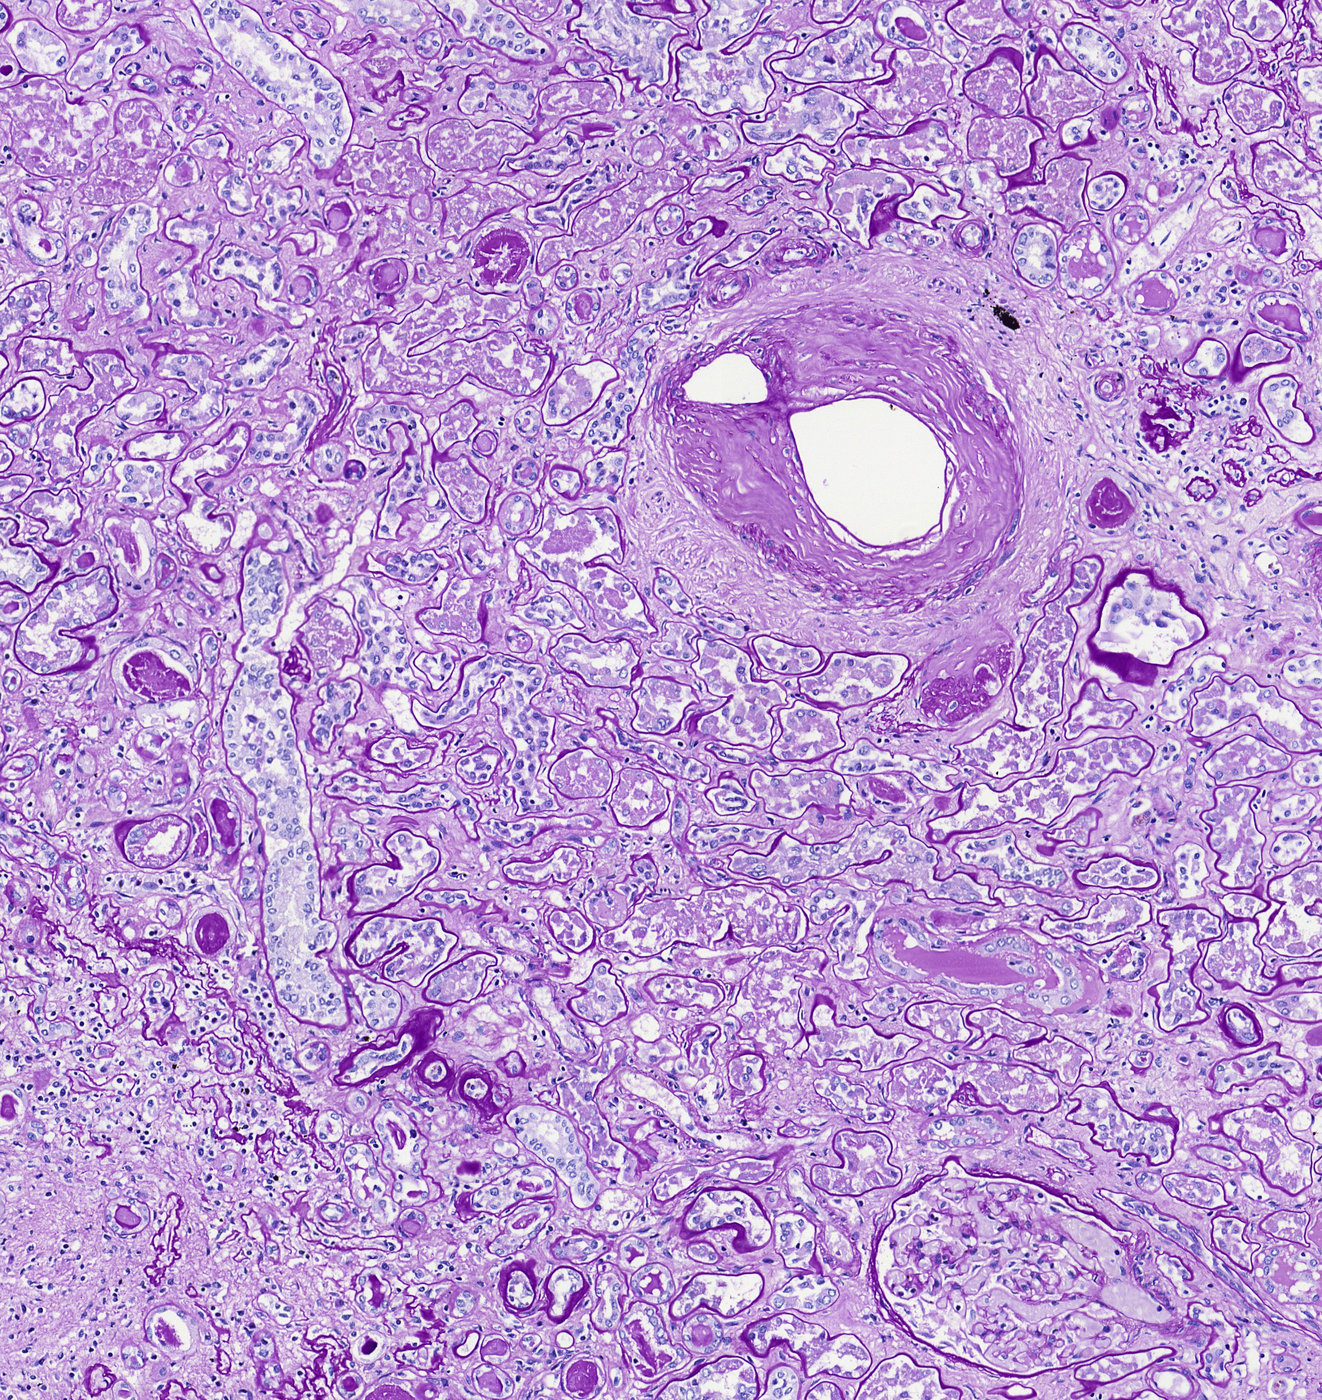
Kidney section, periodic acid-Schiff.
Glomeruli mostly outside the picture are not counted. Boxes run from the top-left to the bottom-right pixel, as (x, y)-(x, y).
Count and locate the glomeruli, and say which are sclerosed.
2 glomeruli: 1 normal and 1 sclerosed.
Normal:
- (871, 1166)-(1172, 1377)
Sclerosed:
- (873, 626)-(1012, 738)